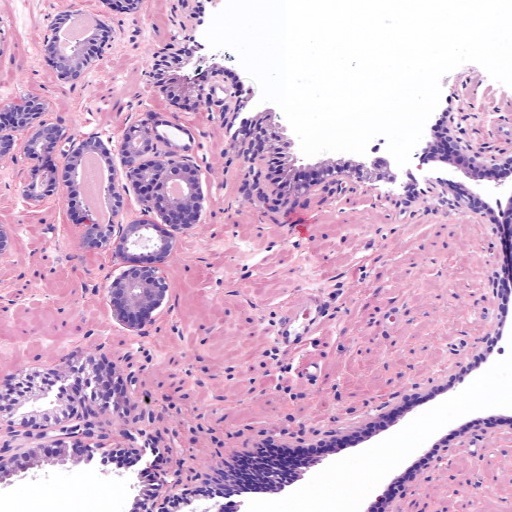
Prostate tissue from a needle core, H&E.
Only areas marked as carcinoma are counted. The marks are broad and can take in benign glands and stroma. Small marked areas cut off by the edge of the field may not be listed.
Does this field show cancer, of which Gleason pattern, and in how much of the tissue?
Yes: adenocarcinoma, Gleason pattern 3.
Pattern 3 in about 15% of the tissue.